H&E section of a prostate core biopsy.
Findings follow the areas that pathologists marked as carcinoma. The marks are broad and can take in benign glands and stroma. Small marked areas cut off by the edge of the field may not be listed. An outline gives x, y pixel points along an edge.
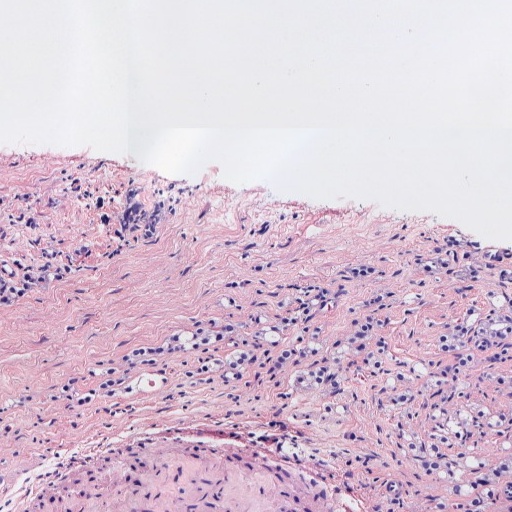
Adenocarcinoma, Gleason pattern 5 in about 55% and pattern 4 in under 5% of the tissue.
Pattern 5:
511,255 487,255 438,227 345,259 328,276 269,286 308,248 281,240 278,219 259,215 236,236 232,269 197,316 2,400 0,467 30,438 178,386 198,400 271,392 278,408 265,432 306,486 327,493 335,511 407,511 422,484 504,427 501,406 477,400 468,382 511,359
177,217 150,205 139,177 117,185 84,166 67,170 66,187 35,193 0,187 0,317 42,288 175,234
Pattern 4:
511,457 505,457 500,465 495,465 490,483 485,484 484,489 476,494 466,494 466,498 449,511 511,511